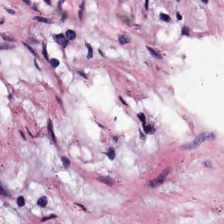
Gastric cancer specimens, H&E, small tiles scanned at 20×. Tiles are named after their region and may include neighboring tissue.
Tissue type: stroma.
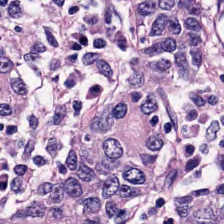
Tissue type: tumor epithelium.
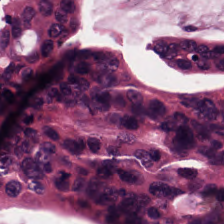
Tissue type: tumor epithelium.
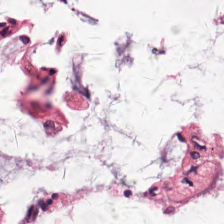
Tissue type: mucus.
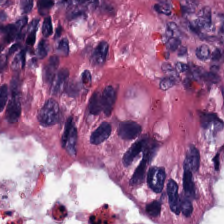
Tissue type: tumor epithelium.
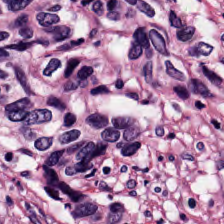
Tissue type: tumor epithelium.
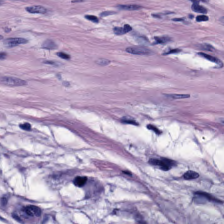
Tissue type: stroma.
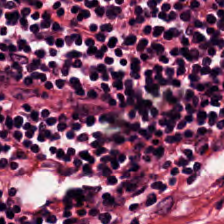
Tissue type: lymphocyte aggregate.